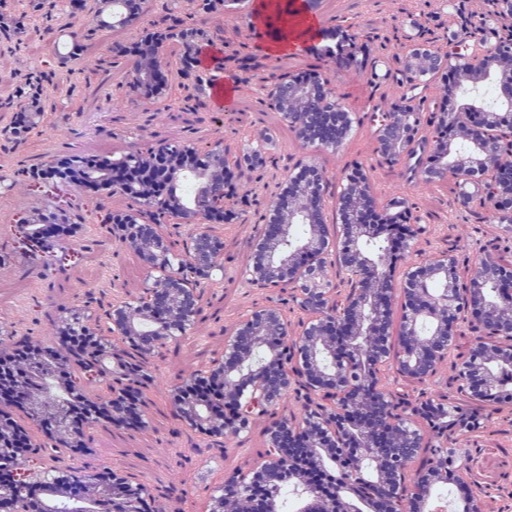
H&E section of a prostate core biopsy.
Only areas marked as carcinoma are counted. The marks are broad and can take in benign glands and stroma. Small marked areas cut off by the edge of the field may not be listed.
Adenocarcinoma, Gleason pattern 4 in about 25% of the tissue.
Cribriform glands are present.